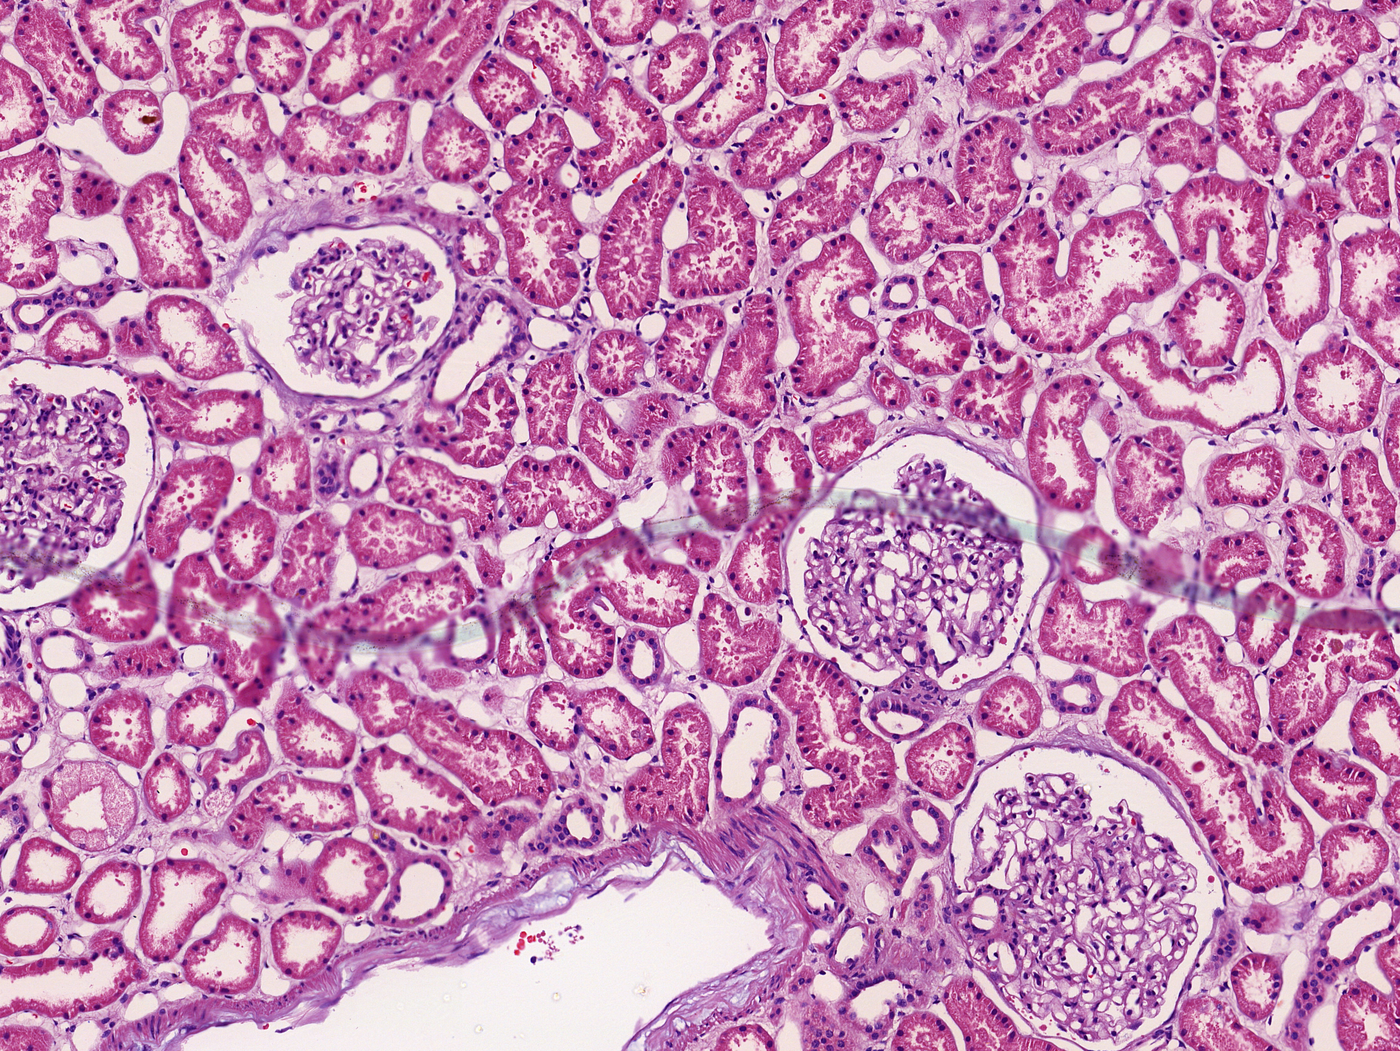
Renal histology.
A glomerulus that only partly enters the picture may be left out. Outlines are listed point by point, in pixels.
Normal glomerulus: 114,361 67,348 0,361 1,616 58,602 95,580 139,530 156,490 162,437 154,392 (cut by the edge)
Normal glomerulus: 421,223 304,219 268,231 240,253 219,284 226,322 243,353 302,403 347,412 410,378 461,319 467,281 451,242
Normal glomerulus: 919,423 850,449 798,496 775,561 786,631 837,677 901,697 976,689 1027,649 1054,586 1053,515 1018,457
Normal glomerulus: 993,753 954,815 948,885 1000,1009 1053,1050 1137,1050 1183,1024 1223,962 1241,899 1223,829 1182,774 1122,742 (cut by the edge)
4 glomeruli, none sclerosed.